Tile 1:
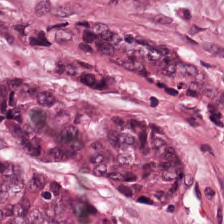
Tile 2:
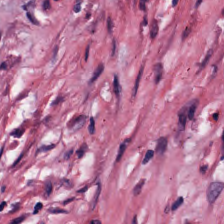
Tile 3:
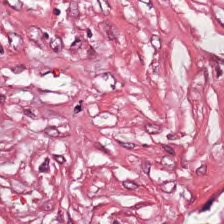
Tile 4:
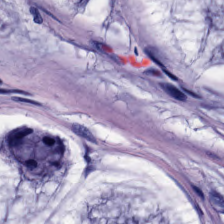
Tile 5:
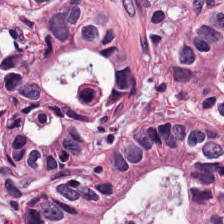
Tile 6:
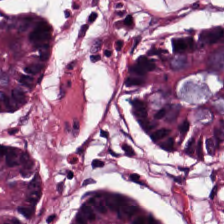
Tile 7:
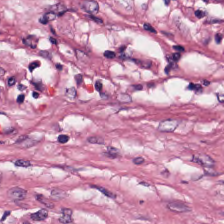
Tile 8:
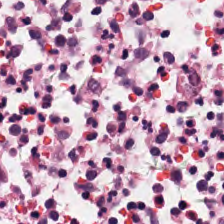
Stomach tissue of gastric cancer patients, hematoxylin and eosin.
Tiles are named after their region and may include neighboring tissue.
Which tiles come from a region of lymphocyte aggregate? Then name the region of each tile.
None of them.
Tile 1: tumor epithelium.
Tile 2: stroma.
Tile 3: stroma.
Tile 4: mucin.
Tile 5: tumor epithelium.
Tile 6: tumor epithelium.
Tile 7: stroma.
Tile 8: debris.